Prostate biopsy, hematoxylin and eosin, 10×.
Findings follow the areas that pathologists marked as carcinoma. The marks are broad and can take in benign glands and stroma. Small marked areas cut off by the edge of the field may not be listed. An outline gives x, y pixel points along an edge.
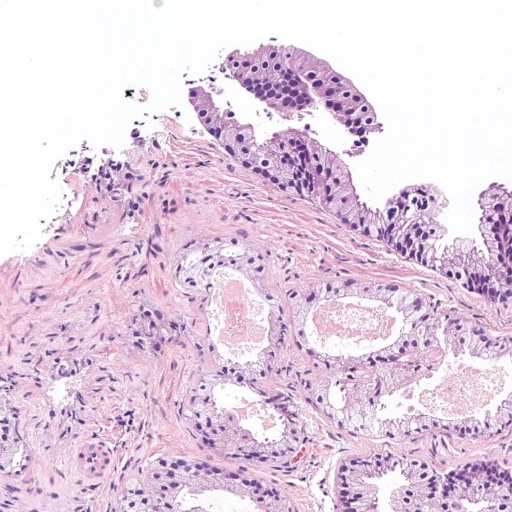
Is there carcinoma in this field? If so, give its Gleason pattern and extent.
Yes: adenocarcinoma, Gleason pattern 3.
Pattern 3 in about 40% of the tissue.
Pattern 3:
(101, 511) (209, 511) (206, 493) (248, 500) (252, 511) (307, 511) (295, 493) (296, 453) (337, 433) (498, 443) (511, 436) (511, 388) (502, 376) (482, 388) (484, 361) (511, 359) (511, 323) (365, 266) (278, 280) (257, 232) (186, 227) (162, 264) (184, 337) (161, 380) (168, 432) (115, 469)